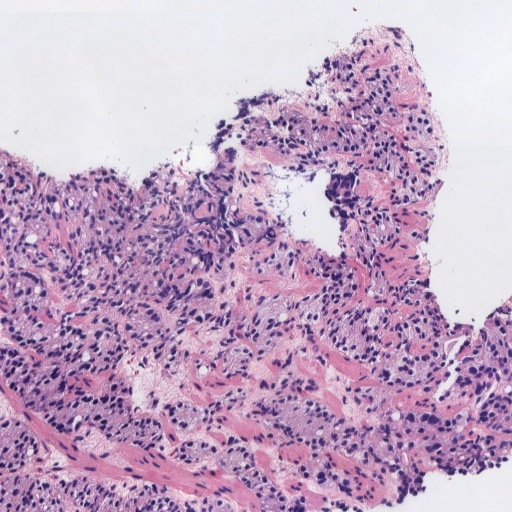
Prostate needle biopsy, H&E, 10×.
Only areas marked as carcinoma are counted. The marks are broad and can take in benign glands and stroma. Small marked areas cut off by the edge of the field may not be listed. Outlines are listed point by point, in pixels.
Adenocarcinoma, Gleason pattern 4 in about 85% of the tissue.
Cribriform pattern: absent.
Pattern 4:
(401, 79) (316, 79) (247, 125) (363, 196) (354, 280) (178, 191) (0, 175) (0, 511) (366, 511) (509, 457) (511, 364) (412, 304) (436, 160)